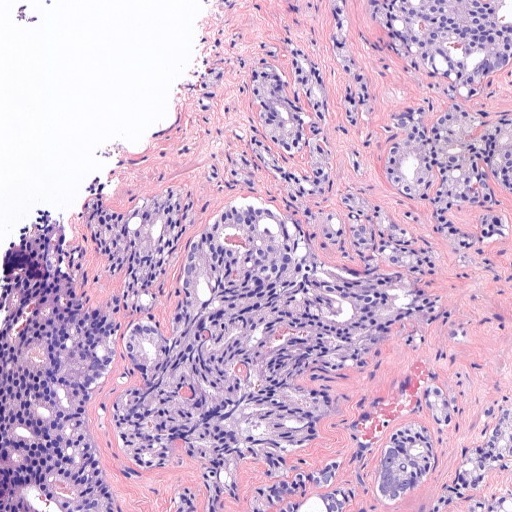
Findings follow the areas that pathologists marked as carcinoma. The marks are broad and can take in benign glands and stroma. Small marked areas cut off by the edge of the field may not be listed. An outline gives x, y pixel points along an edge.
Prostate biopsy, hematoxylin and eosin, 10×.
Adenocarcinoma, Gleason pattern 4 in about 45% of the tissue.
Cribriform glands are present.
Pattern 4:
444,301 395,268 332,270 306,250 278,206 238,195 216,208 186,247 178,273 183,298 169,317 167,342 145,322 128,324 121,339 117,313 84,305 75,280 61,271 58,221 42,224 23,244 33,271 2,300 8,316 0,327 0,511 113,511 88,412 120,338 141,385 120,392 109,407 120,461 141,475 174,471 182,440 186,460 203,468 202,511 217,511 227,495 238,506 246,460 263,479 291,477 287,457 333,414 330,392 291,392 303,374 367,369 365,357 390,343 395,328 434,318
369,0 366,17 409,48 462,101 446,104 429,123 423,99 390,111 389,125 403,135 382,152 382,181 395,194 427,202 440,235 458,252 476,251 477,237 456,231 446,212 453,204 497,210 492,182 511,193 511,116 484,125 463,103 476,96 490,75 511,63 507,0
511,404 502,405 478,446 471,444 466,448 461,465 439,484 424,511 446,511 463,500 470,502 470,511 506,511 506,506 511,505 511,488 480,498 472,493 486,485 490,468 501,472 511,469